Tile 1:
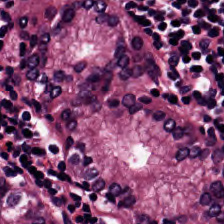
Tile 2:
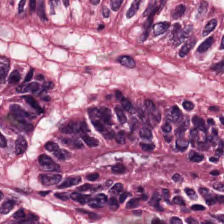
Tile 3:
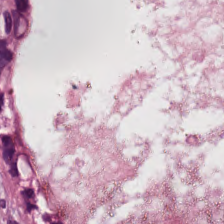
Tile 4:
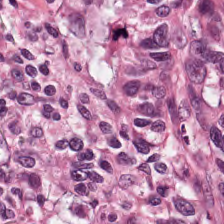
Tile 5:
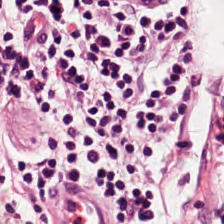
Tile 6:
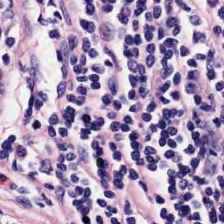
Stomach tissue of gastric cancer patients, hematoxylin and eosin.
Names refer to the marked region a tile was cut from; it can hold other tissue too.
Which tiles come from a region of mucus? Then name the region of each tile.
Tile 3.
Tile 1: normal mucosa.
Tile 2: tumor epithelium.
Tile 3: mucus.
Tile 4: tumor epithelium.
Tile 5: lymphocyte aggregate.
Tile 6: lymphocyte aggregate.